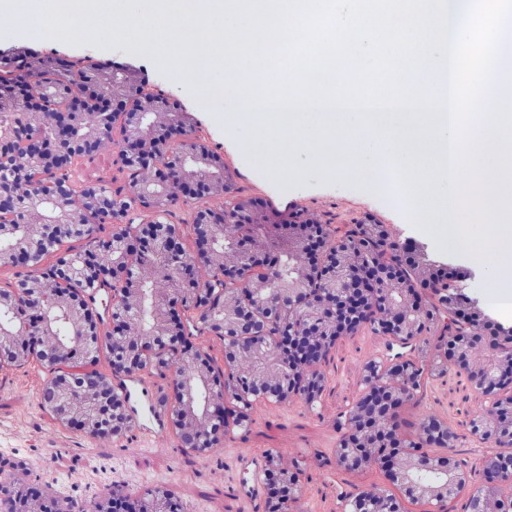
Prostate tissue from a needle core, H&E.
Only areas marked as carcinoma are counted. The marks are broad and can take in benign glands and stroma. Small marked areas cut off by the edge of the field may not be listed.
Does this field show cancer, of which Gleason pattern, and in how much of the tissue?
Yes: adenocarcinoma of the prostate, Gleason pattern 4.
Pattern 4 in about 90% of the tissue.